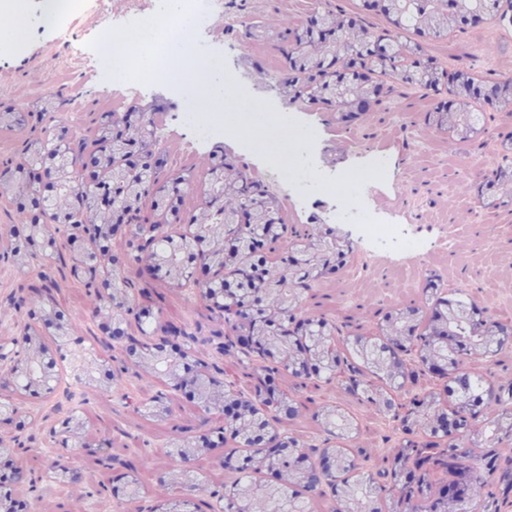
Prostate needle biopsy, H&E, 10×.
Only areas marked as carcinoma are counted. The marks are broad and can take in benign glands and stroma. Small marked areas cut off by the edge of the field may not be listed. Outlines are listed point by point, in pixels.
Prostatic adenocarcinoma, Gleason pattern 4 in about 85% of the tissue.
Pattern 4:
0,99 0,511 500,511 511,341 490,308 393,270 142,96
236,29 244,42 290,48 284,71 237,54 236,61 253,84 275,87 285,105 311,118 350,125 393,92 430,92 436,100 425,120 432,132 460,147 494,135 497,156 473,200 481,211 511,209 511,72 457,68 430,48 498,21 510,0 319,0 302,20 252,18